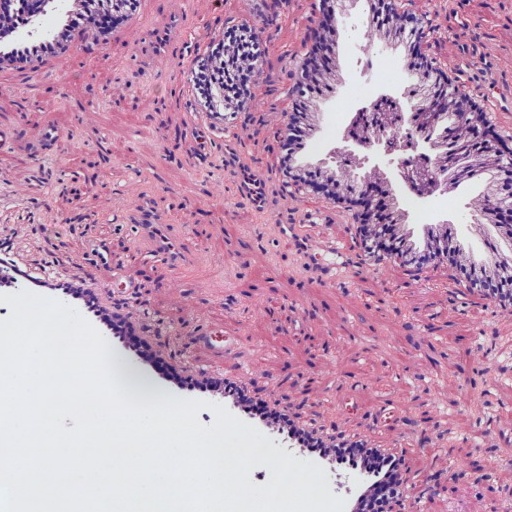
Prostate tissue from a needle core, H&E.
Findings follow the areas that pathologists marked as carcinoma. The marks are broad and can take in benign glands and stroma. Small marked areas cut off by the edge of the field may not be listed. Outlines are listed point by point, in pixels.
Benign prostatic tissue; no carcinoma.